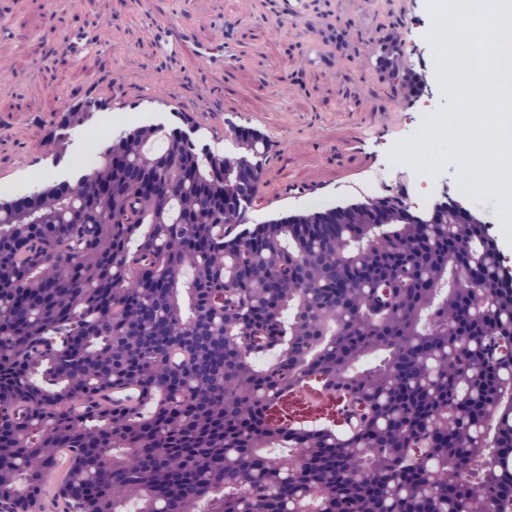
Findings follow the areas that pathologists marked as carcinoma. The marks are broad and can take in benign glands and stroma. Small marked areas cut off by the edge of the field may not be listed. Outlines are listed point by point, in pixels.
Prostate tissue from a needle core, H&E.
Diagnosis: adenocarcinoma
Gleason pattern 4: about 70% of the tissue
There is a cribriform component.
Pattern 4:
(0, 202) (0, 511) (511, 511) (511, 280) (457, 197) (249, 221) (268, 138) (190, 125)